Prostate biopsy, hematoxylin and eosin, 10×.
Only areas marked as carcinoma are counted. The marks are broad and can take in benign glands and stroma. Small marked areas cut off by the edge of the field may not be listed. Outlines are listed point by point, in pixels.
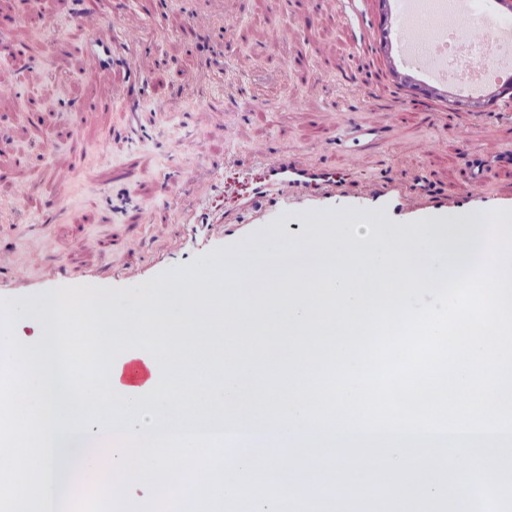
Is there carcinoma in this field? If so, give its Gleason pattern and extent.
Yes: prostatic adenocarcinoma, Gleason pattern 3.
Pattern 3 in about 10% of the tissue.
Pattern 3:
(378, 0) (379, 61) (399, 93) (470, 110) (488, 109) (511, 93) (511, 23) (497, 25) (491, 12) (480, 12) (472, 33) (453, 27) (442, 40) (411, 43) (394, 28) (394, 0)